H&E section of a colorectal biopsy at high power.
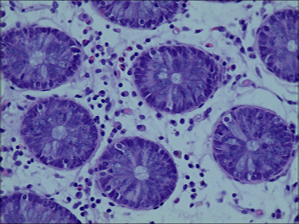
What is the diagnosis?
Bland colorectal crypts without dysplasia.